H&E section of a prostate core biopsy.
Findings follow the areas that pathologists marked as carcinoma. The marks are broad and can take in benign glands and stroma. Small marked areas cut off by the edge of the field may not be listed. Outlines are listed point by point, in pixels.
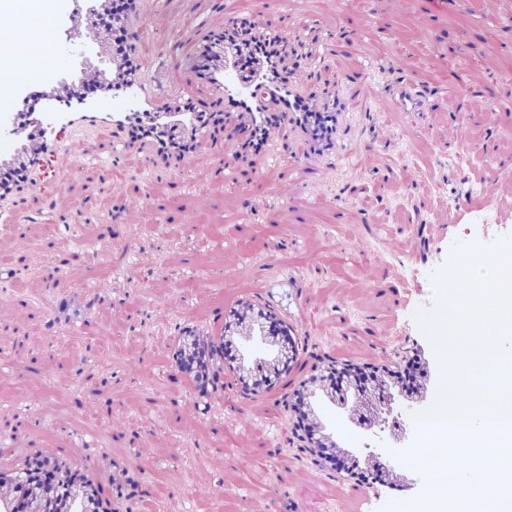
Benign prostatic tissue; no carcinoma.